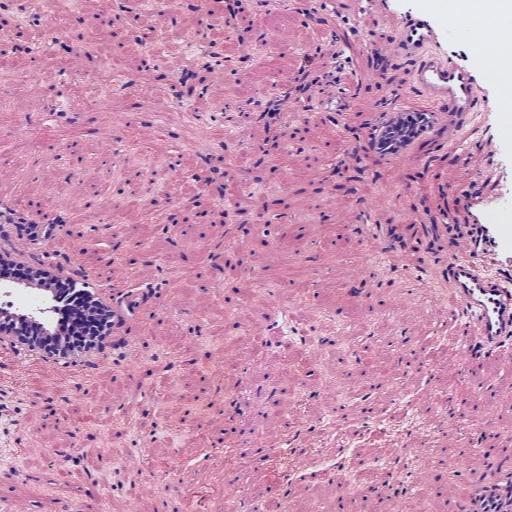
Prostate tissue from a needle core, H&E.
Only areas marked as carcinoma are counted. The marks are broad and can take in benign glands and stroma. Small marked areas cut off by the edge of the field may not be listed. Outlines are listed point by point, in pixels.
No carcinoma. Benign prostate.